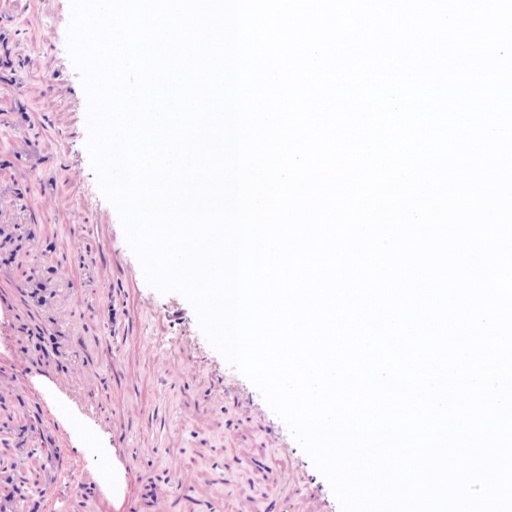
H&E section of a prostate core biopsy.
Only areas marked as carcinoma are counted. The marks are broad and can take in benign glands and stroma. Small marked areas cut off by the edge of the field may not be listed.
Adenocarcinoma, Gleason pattern 5 in about 10% of the tissue.